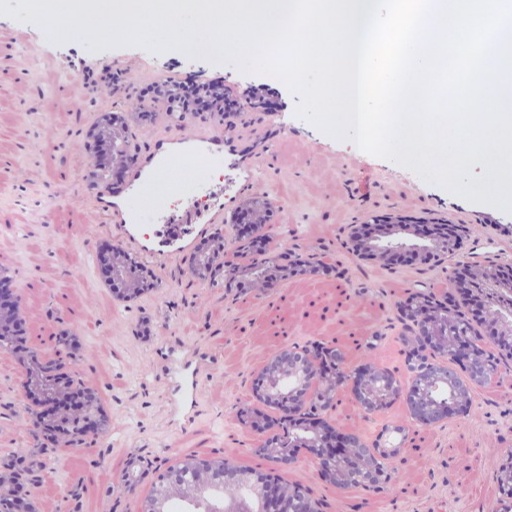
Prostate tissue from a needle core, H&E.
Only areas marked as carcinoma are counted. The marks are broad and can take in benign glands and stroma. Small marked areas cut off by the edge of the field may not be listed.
Prostatic adenocarcinoma, Gleason pattern 3 in about 25% and pattern 4 in about 15% of the tissue.